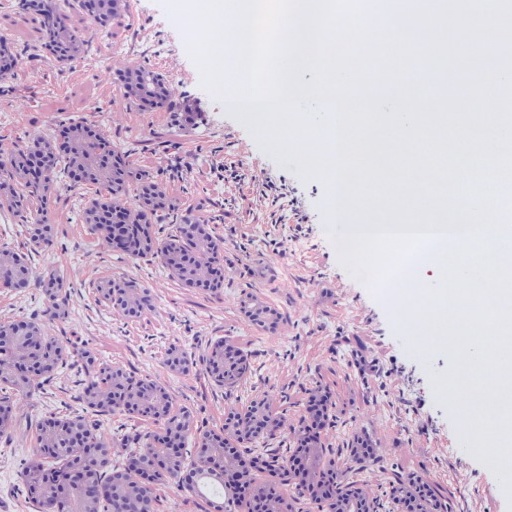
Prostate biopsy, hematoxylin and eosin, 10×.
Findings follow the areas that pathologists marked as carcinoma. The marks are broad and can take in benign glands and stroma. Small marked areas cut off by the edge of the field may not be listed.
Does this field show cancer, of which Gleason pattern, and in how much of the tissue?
Yes: adenocarcinoma of the prostate, Gleason pattern 4.
Pattern 4 in nearly all of the tissue.
Cribriform pattern: absent.